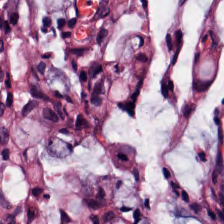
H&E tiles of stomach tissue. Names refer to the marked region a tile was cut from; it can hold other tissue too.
Tissue class: tumor epithelium.
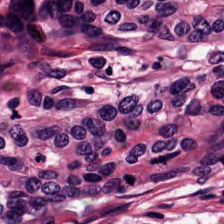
Tissue class: tumor epithelium.